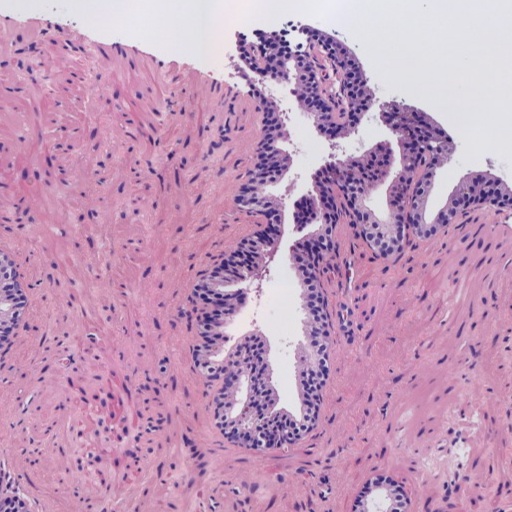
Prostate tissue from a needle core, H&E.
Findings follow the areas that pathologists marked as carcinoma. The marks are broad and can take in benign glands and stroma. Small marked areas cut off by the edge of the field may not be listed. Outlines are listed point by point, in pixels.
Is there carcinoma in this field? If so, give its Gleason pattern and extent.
Benign prostatic tissue; no carcinoma.